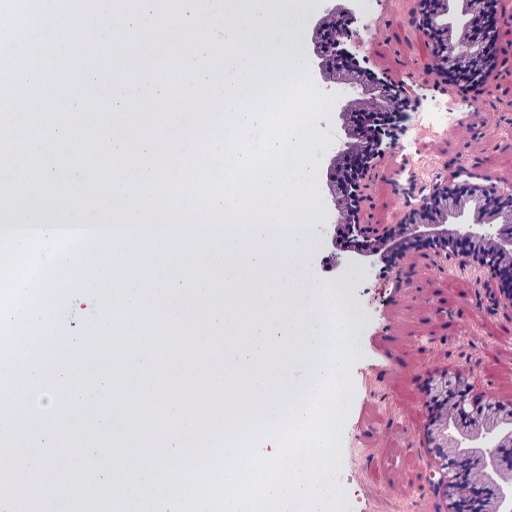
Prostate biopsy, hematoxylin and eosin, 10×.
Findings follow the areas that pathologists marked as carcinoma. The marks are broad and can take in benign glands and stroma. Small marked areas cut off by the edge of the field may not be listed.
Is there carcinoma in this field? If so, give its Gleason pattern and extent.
Benign prostatic tissue; no carcinoma.